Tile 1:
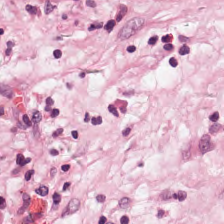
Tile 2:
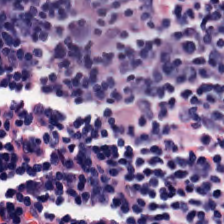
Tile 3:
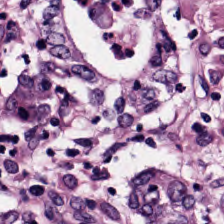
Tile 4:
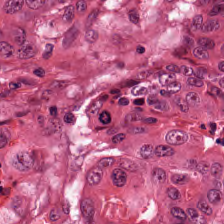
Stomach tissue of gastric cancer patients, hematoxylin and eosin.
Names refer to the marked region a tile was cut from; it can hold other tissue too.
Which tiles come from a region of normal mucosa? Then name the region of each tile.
None of them.
Tile 1: stroma.
Tile 2: lymphocyte aggregate.
Tile 3: tumor epithelium.
Tile 4: tumor epithelium.